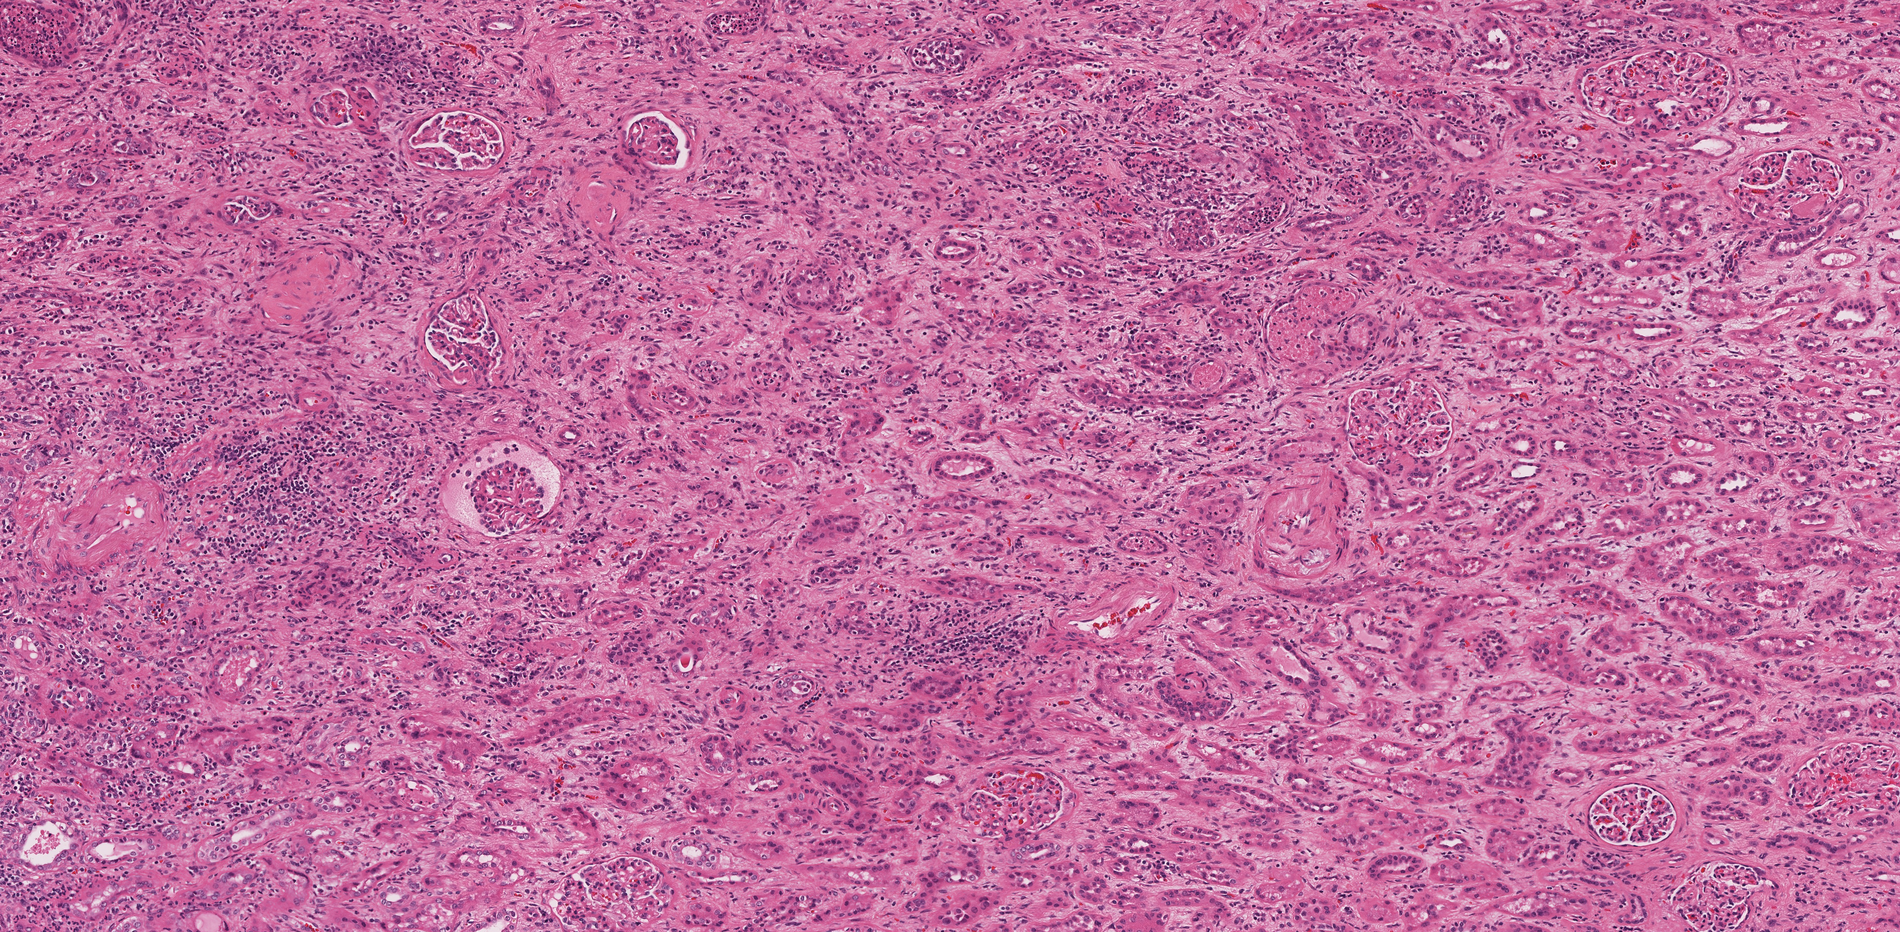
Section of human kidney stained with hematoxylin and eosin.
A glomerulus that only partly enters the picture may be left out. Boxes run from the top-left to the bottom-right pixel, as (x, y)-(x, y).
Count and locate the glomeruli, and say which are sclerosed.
16 glomeruli: 12 normal and 4 sclerosed, so 25% are sclerosed.
Sclerosed:
- (37, 473)-(169, 573)
- (260, 243)-(349, 323)
- (568, 165)-(634, 237)
- (1250, 474)-(1353, 584)
Normal:
- (403, 106)-(514, 185)
- (416, 284)-(511, 388)
- (440, 435)-(570, 541)
- (542, 853)-(668, 931) (cut by the edge)
- (620, 110)-(695, 177)
- (964, 763)-(1079, 843)
- (1339, 378)-(1459, 476)
- (1568, 46)-(1733, 138)
- (1581, 782)-(1680, 857)
- (1668, 853)-(1764, 931) (cut by the edge)
- (1731, 144)-(1858, 226)
- (1787, 741)-(1899, 829) (cut by the edge)